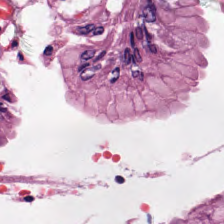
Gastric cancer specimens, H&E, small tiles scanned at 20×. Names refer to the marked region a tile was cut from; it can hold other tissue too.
Region of normal mucosa.
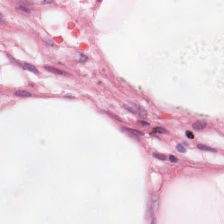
Region of adipose tissue.
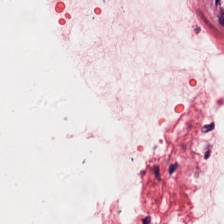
Region of mucus.
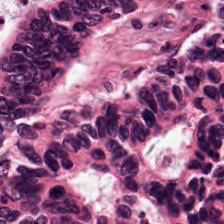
Region of tumor epithelium.